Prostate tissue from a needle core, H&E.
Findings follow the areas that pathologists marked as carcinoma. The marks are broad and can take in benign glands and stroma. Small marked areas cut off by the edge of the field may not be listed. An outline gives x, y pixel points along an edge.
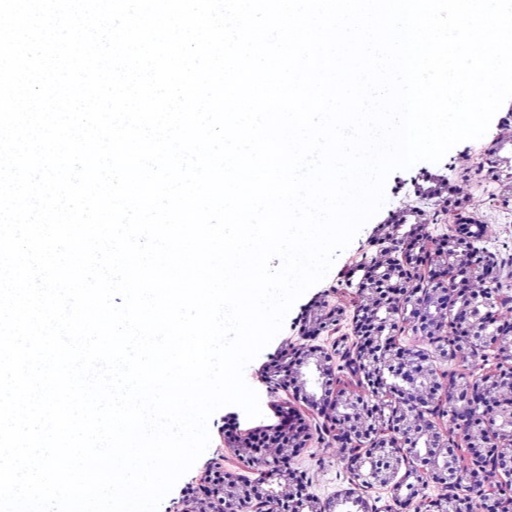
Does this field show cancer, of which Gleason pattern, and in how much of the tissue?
Yes: adenocarcinoma of the prostate, Gleason pattern 4.
Pattern 4 in about 90% of the tissue.
Cribriform pattern: absent.
Pattern 4:
511,126 339,287 268,421 176,511 511,511